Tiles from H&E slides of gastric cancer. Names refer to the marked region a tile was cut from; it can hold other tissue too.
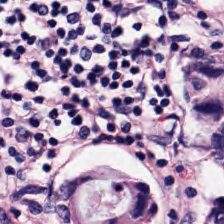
Tissue class: lymphocyte aggregate.
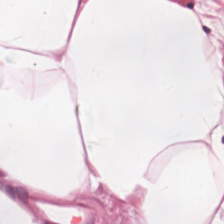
Tissue class: adipose tissue.
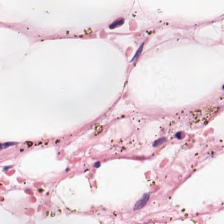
Tissue class: adipose tissue.
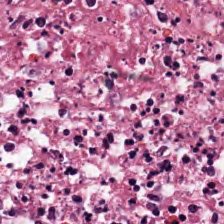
Tissue class: debris.
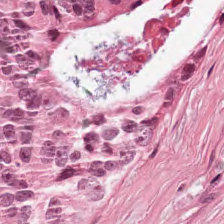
Tissue class: tumor epithelium.
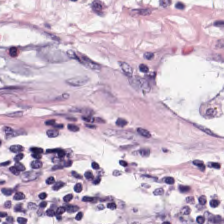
Tissue class: stroma.